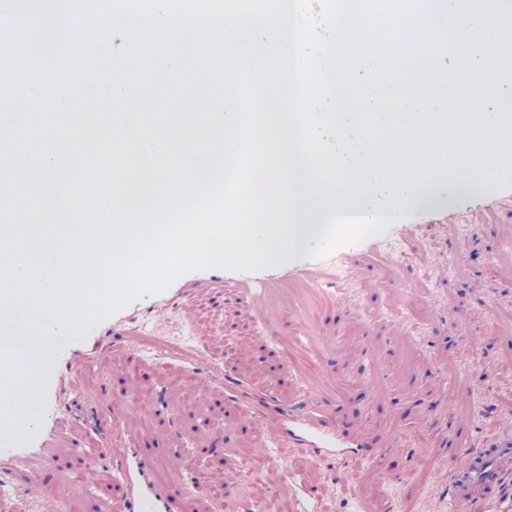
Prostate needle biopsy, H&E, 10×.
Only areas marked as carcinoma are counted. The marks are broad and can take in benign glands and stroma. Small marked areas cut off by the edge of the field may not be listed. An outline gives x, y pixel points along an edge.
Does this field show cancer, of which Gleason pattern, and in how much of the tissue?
Benign prostatic tissue; no carcinoma.